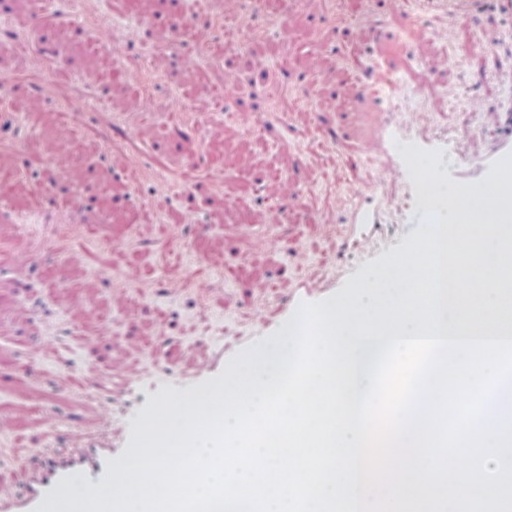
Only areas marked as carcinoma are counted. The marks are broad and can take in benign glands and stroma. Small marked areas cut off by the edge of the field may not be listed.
H&E section of a prostate core biopsy.
No carcinoma. Benign prostate.